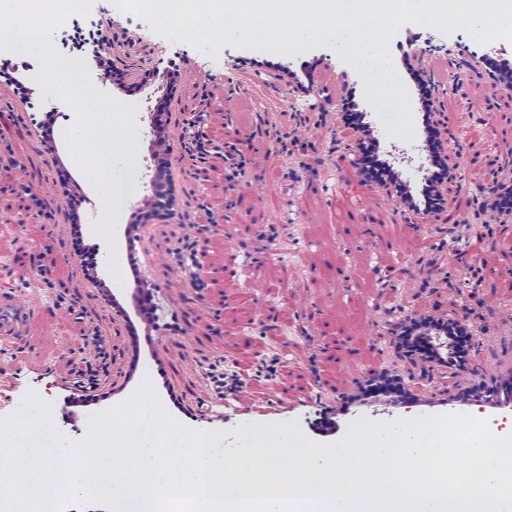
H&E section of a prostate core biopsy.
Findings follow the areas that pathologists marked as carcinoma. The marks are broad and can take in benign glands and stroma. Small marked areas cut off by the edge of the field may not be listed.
No carcinoma. Benign prostate.